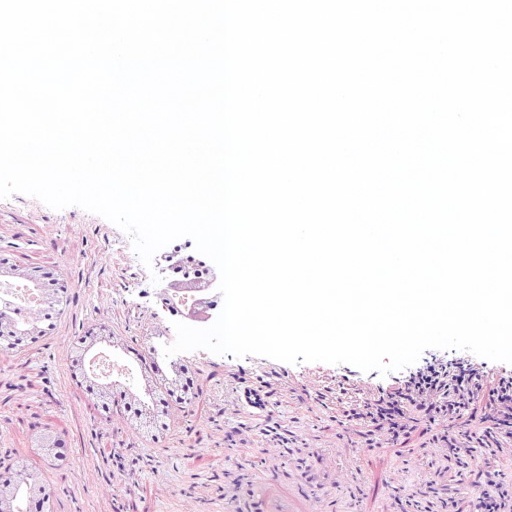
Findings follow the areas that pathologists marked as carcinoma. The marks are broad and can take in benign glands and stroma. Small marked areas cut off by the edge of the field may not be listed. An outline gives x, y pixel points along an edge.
Prostate tissue from a needle core, H&E.
Diagnosis: adenocarcinoma
Gleason pattern 3: about 35% of the tissue
Pattern 3:
(0, 243) (0, 278) (21, 281) (20, 298) (0, 298) (0, 511) (127, 511) (137, 472) (175, 447) (175, 388) (92, 320) (63, 268)